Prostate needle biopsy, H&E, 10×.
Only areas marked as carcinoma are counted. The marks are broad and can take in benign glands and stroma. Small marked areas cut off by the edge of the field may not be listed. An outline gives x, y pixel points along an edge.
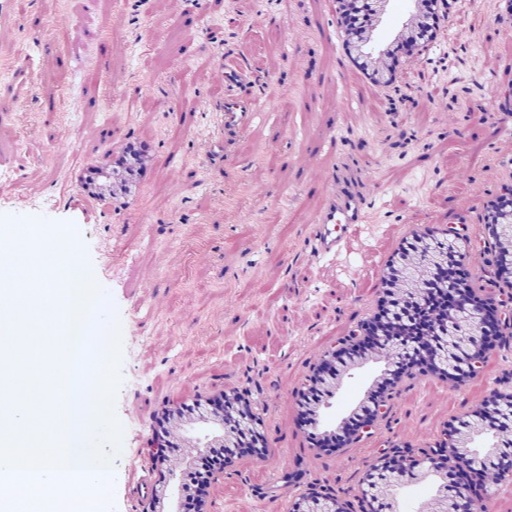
Benign prostatic tissue; no carcinoma.